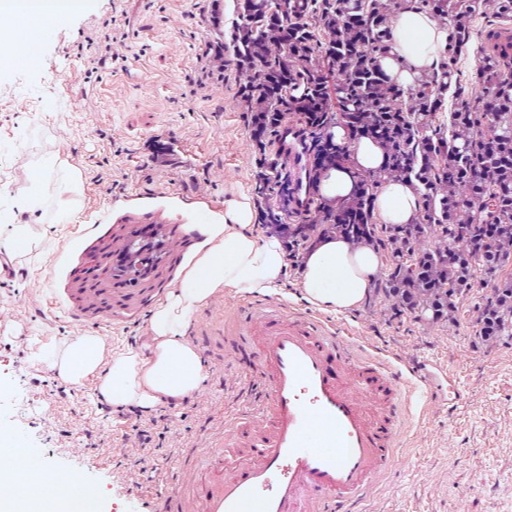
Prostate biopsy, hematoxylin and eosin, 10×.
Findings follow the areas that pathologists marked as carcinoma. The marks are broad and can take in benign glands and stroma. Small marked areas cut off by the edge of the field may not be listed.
Adenocarcinoma of the prostate, Gleason pattern 5 in about 25% of the tissue.